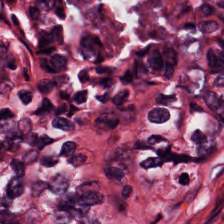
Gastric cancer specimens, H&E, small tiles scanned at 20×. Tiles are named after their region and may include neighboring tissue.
Tumor epithelium.